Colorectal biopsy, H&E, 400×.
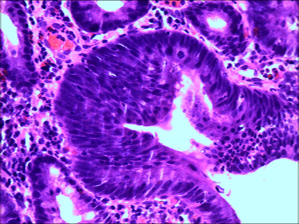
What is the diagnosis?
High-grade dysplasia (intraepithelial neoplasia).